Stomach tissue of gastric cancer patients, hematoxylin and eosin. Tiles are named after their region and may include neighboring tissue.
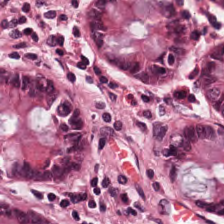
Region of normal gastric mucosa.
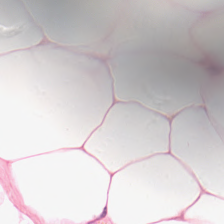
Region of adipose tissue.
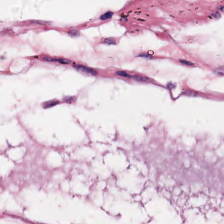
Region of mucin.
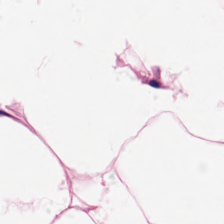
Region of adipose tissue.